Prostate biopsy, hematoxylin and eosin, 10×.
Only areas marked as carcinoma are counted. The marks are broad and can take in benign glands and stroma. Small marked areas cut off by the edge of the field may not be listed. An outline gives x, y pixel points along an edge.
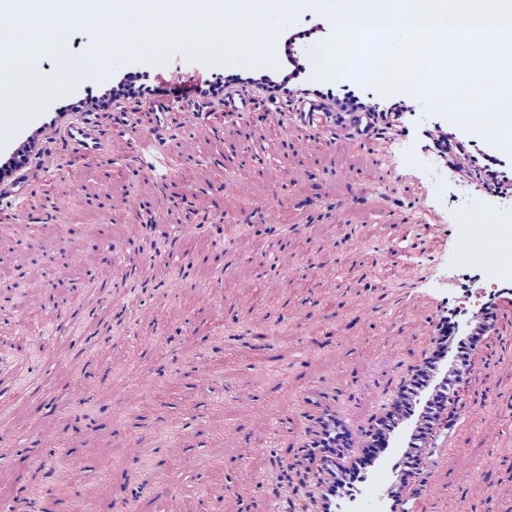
Benign prostatic tissue; no carcinoma.